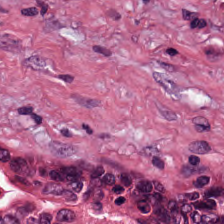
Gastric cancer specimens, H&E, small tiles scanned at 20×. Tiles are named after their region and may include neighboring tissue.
Tissue type: stroma.
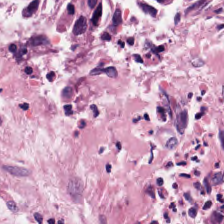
Tissue type: debris.
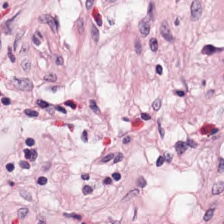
Tissue type: stroma.
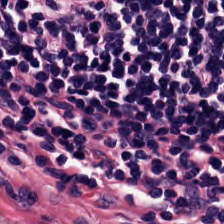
Tissue type: lymphocyte aggregate.
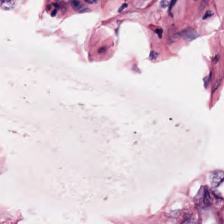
Tissue type: mucus.
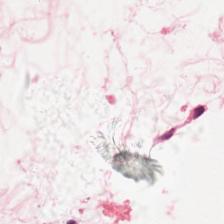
Tissue type: mucus.
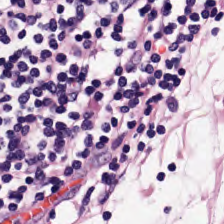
Tissue type: lymphocyte aggregate.
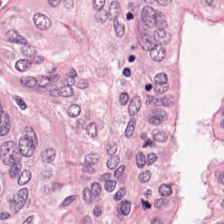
Tissue type: tumor epithelium.